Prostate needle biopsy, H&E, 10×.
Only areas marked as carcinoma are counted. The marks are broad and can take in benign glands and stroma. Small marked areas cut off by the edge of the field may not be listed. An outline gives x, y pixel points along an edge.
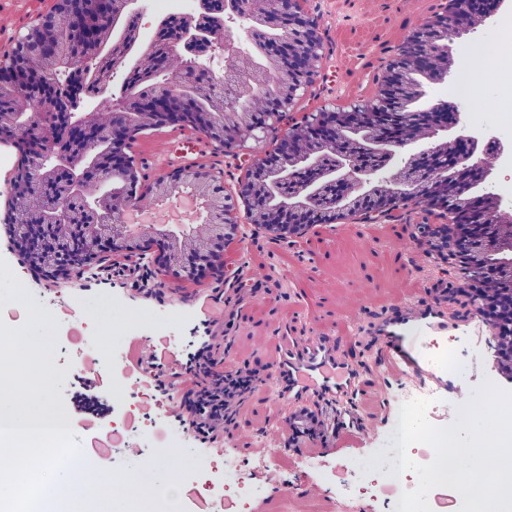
Benign prostatic tissue; no carcinoma.